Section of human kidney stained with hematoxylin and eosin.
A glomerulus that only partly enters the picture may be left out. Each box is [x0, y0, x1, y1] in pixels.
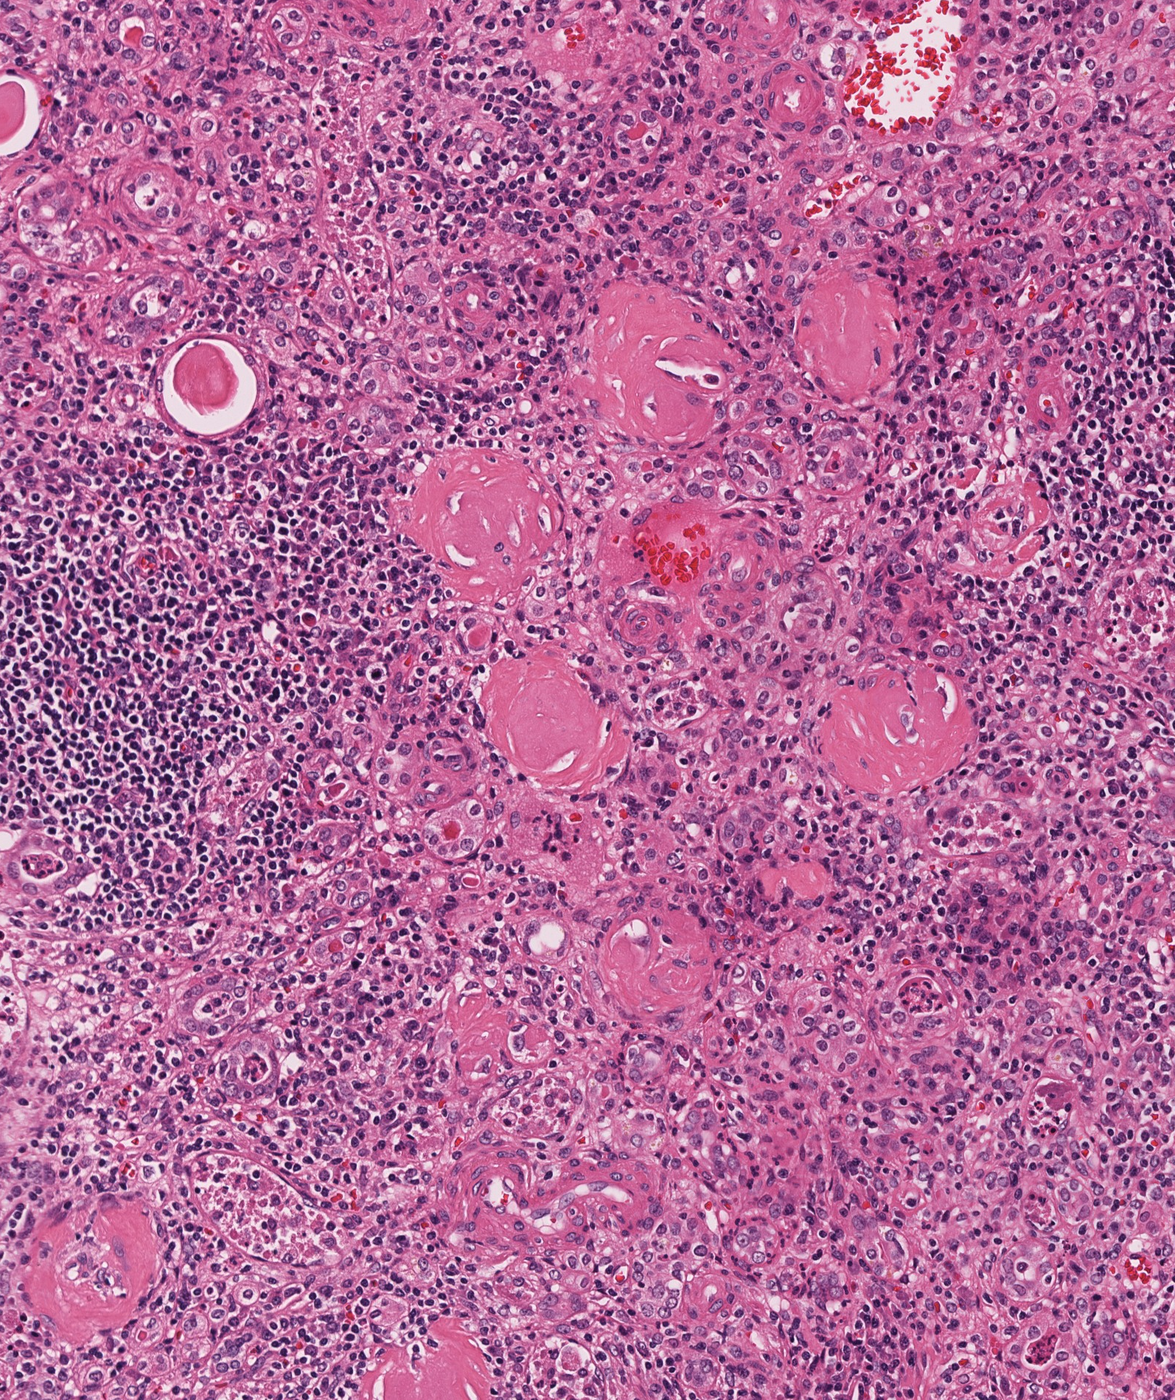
9 glomeruli: 1 non-sclerosed and 8 sclerotic, so 89% are sclerotic.
Non-sclerosed:
- [944, 471, 1060, 577]
Sclerotic:
- [25, 1199, 172, 1355]
- [371, 1325, 507, 1399] (cut by the edge)
- [410, 444, 572, 607]
- [474, 646, 639, 800]
- [580, 290, 761, 457]
- [601, 902, 726, 1019]
- [791, 258, 924, 422]
- [817, 669, 986, 797]